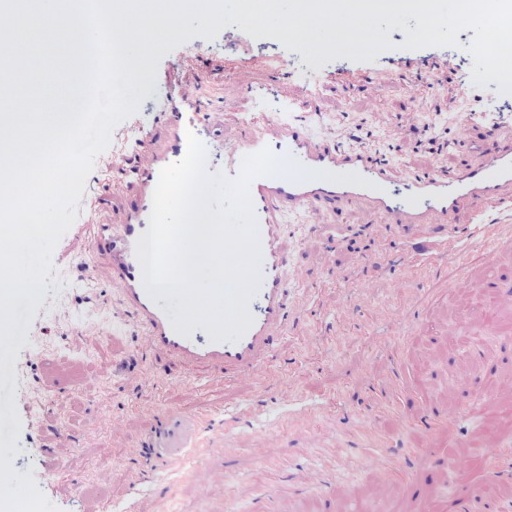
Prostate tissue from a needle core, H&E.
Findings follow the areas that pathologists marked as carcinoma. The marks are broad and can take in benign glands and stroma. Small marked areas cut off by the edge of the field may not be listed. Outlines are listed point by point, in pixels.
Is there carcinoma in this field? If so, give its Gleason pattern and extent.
Benign prostatic tissue; no carcinoma.